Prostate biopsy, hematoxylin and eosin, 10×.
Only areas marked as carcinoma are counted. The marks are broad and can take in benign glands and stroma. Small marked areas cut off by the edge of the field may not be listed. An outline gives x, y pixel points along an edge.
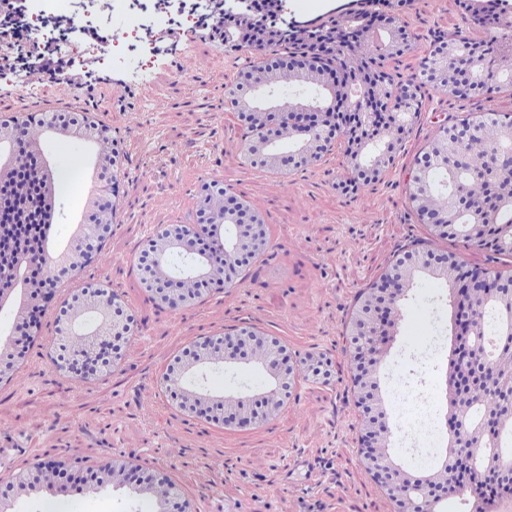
Prostatic adenocarcinoma, Gleason pattern 4 in about 70% of the tissue.
There is a cribriform component.
Pattern 4:
(511, 35) (450, 0) (412, 68) (430, 118) (407, 148) (430, 0) (289, 32) (214, 23) (203, 42) (235, 61) (210, 83) (237, 122) (225, 170) (197, 173) (116, 285) (100, 266) (133, 192) (121, 136) (86, 106) (1, 103) (0, 511) (101, 493) (199, 511) (103, 427) (150, 395) (197, 436) (269, 433) (340, 388) (347, 458) (383, 511) (511, 511); excluding (387, 193) (396, 226) (344, 305) (341, 370) (337, 357) (323, 343) (301, 340) (263, 313) (240, 316) (199, 332) (148, 361) (131, 356) (130, 342) (142, 330) (163, 320) (199, 313) (230, 297) (269, 260) (276, 229) (261, 200) (264, 190) (319, 183) (351, 208)